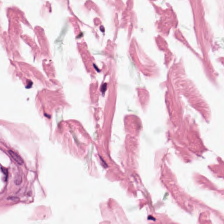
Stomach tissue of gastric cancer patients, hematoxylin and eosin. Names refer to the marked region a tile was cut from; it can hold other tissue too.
Tissue class: muscle.
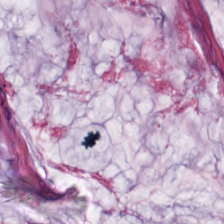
Tissue class: mucus.
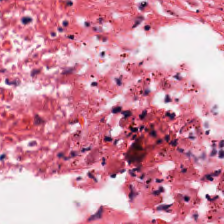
Tissue class: debris.
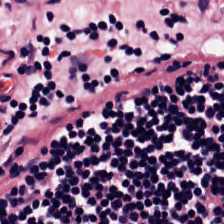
Tissue class: lymphocyte aggregate.
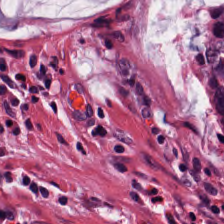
Tissue class: stroma.
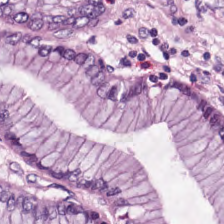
Tissue class: normal mucosa.